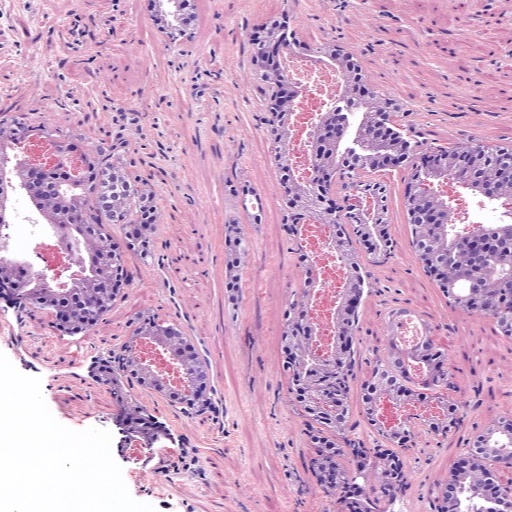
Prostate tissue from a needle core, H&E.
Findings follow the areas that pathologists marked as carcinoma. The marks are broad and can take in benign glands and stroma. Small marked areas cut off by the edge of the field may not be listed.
Diagnosis: adenocarcinoma
Gleason pattern 4: about 25% of the tissue
Gleason pattern 5: under 5% of the tissue
Gleason pattern 3: under 5% of the tissue